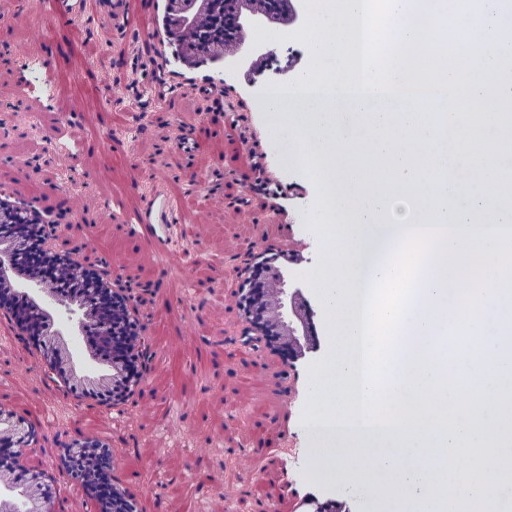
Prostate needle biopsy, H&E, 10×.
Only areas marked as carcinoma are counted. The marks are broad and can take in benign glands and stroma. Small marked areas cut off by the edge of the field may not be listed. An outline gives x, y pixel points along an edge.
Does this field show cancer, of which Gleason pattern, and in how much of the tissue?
Benign prostatic tissue; no carcinoma.